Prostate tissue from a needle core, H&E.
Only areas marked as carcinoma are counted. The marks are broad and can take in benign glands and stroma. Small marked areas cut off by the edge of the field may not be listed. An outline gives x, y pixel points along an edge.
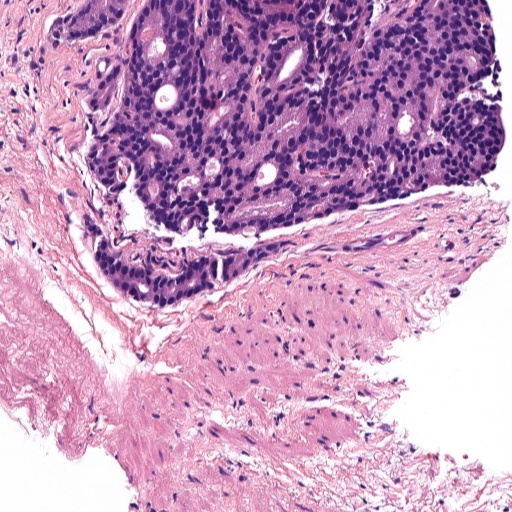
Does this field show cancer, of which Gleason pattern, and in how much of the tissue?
Yes: adenocarcinoma of the prostate, Gleason pattern 4.
Pattern 4 in about 35% of the tissue.
Cribriform glands are present.
Pattern 4:
82,175 175,236 309,226 482,179 506,148 491,1 206,0 197,30 196,0 138,0